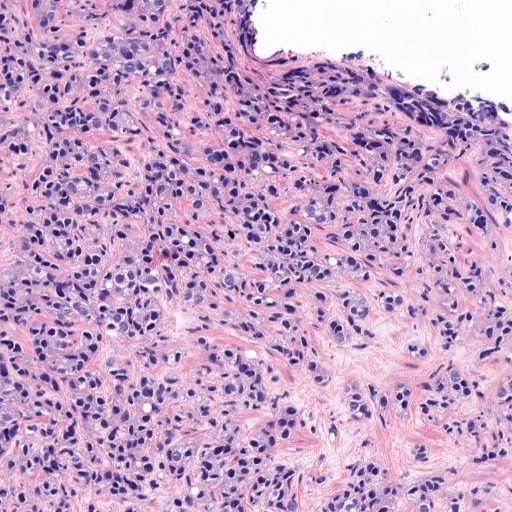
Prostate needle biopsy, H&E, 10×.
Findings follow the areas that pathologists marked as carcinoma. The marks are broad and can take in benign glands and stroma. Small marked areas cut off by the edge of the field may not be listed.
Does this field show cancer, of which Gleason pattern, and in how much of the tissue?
Yes: adenocarcinoma of the prostate, Gleason pattern 5.
Pattern 5 in about 85% of the tissue.